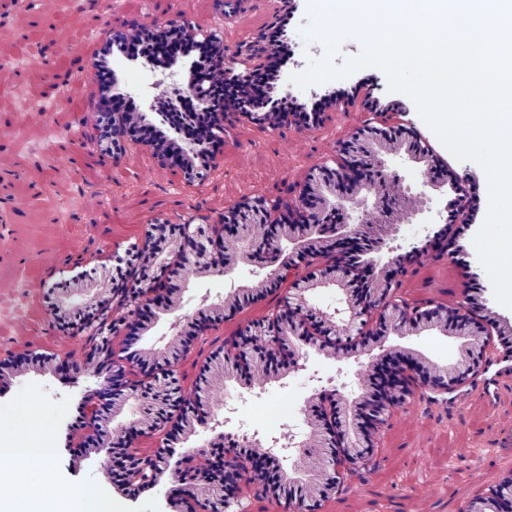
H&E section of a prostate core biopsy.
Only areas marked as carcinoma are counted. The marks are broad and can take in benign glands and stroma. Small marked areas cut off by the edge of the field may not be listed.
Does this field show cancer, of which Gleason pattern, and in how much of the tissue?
Benign prostatic tissue; no carcinoma.